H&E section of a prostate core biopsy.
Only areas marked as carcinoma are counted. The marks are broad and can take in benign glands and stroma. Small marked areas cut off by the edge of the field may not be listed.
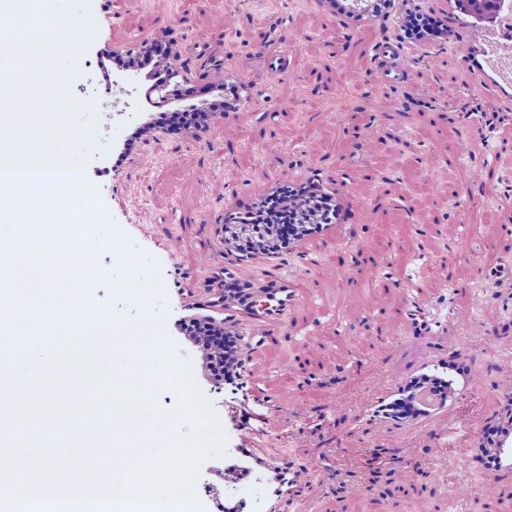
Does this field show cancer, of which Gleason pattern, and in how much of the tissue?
Benign prostatic tissue; no carcinoma.